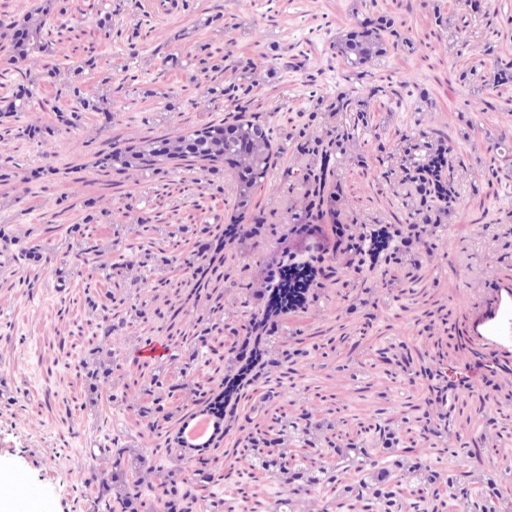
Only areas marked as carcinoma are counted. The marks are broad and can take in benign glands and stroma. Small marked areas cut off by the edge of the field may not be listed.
H&E section of a prostate core biopsy.
Adenocarcinoma, Gleason pattern 5 in about 70% of the tissue.